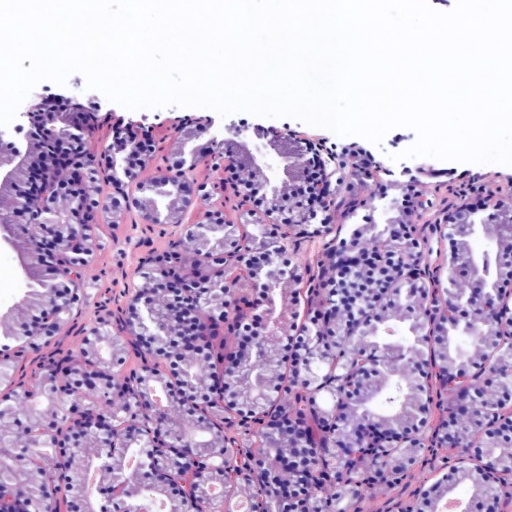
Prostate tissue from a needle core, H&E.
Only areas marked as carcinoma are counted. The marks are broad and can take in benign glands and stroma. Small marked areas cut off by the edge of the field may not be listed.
Prostatic adenocarcinoma, Gleason pattern 4 in about 85% of the tissue.